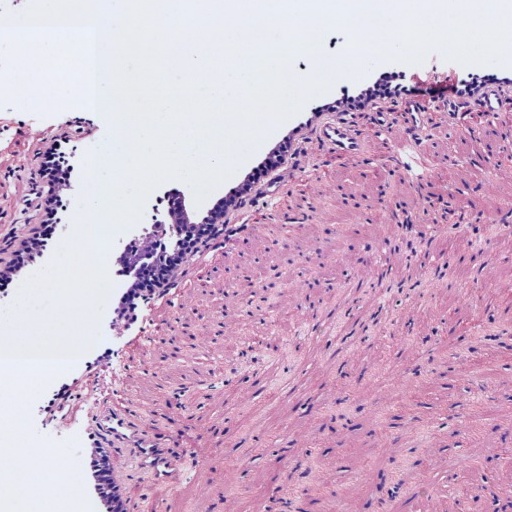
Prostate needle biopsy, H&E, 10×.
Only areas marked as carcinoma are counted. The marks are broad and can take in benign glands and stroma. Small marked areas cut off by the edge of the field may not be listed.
Benign prostatic tissue; no carcinoma.